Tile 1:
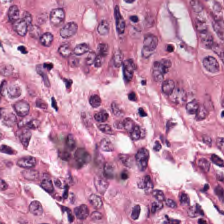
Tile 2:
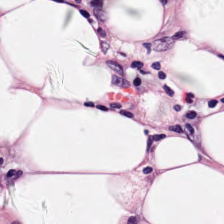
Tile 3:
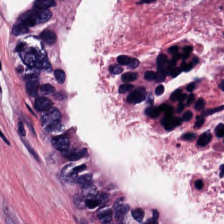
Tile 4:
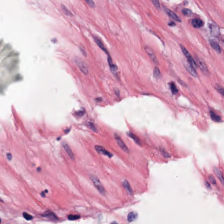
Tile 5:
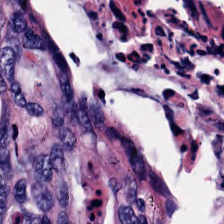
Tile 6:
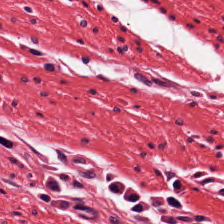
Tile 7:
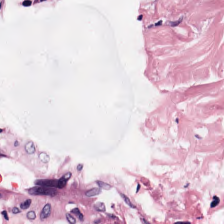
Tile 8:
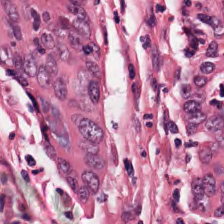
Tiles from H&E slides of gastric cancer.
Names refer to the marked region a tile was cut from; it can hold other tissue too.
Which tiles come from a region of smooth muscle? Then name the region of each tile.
Tiles 4 and 6.
Tile 1: tumor epithelium.
Tile 2: adipose tissue.
Tile 3: tumor epithelium.
Tile 4: smooth muscle.
Tile 5: tumor epithelium.
Tile 6: smooth muscle.
Tile 7: mucin.
Tile 8: tumor epithelium.